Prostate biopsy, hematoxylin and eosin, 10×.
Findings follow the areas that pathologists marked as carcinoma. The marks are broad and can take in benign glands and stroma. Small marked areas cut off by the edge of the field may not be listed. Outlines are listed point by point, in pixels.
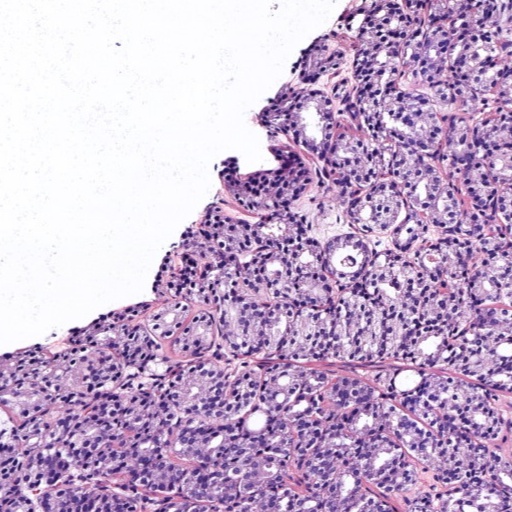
Adenocarcinoma, Gleason pattern 4 in nearly all of the tissue.
Pattern 4:
(511, 0) (366, 0) (147, 297) (0, 362) (0, 511) (511, 511)